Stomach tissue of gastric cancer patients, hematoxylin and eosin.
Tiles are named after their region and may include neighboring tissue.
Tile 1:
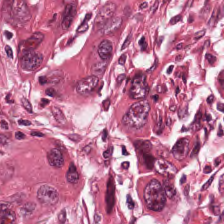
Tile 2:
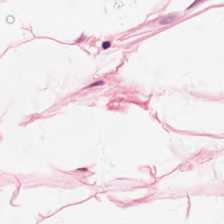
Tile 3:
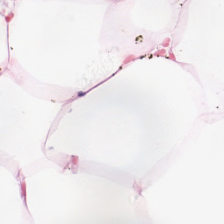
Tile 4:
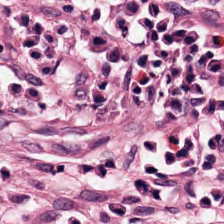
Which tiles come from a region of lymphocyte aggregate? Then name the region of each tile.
None of them.
Tile 1: tumor epithelium.
Tile 2: adipose tissue.
Tile 3: adipose tissue.
Tile 4: stroma.